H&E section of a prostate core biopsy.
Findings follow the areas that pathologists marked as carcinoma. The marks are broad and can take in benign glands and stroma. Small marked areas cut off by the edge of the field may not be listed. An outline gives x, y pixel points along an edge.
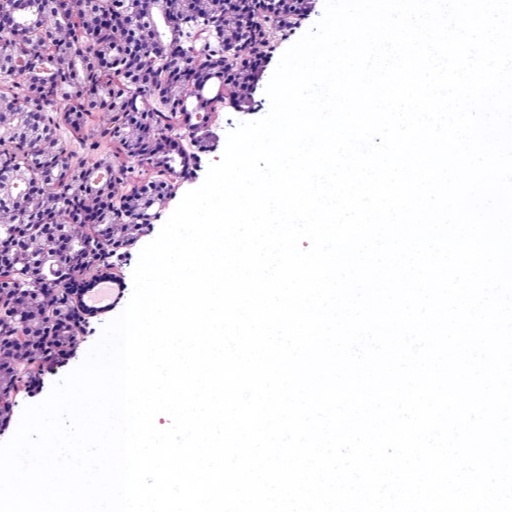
Adenocarcinoma, Gleason pattern 4 in nearly all of the tissue.
No cribriform glands.
Pattern 4:
(308, 0) (0, 0) (0, 403) (66, 342)